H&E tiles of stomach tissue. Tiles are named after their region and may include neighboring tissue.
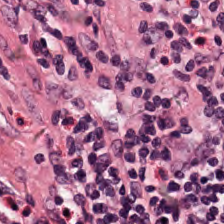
Tissue class: lymphocyte aggregate.
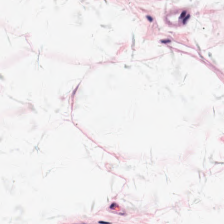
Tissue class: adipose tissue.
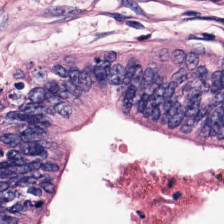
Tissue class: tumor epithelium.
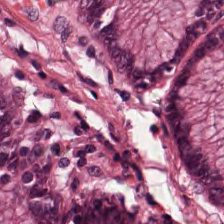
Tissue class: normal mucosa.
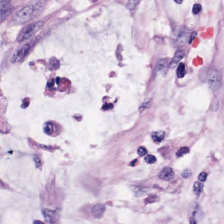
Tissue class: mucus.
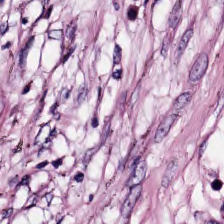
Tissue class: stroma.